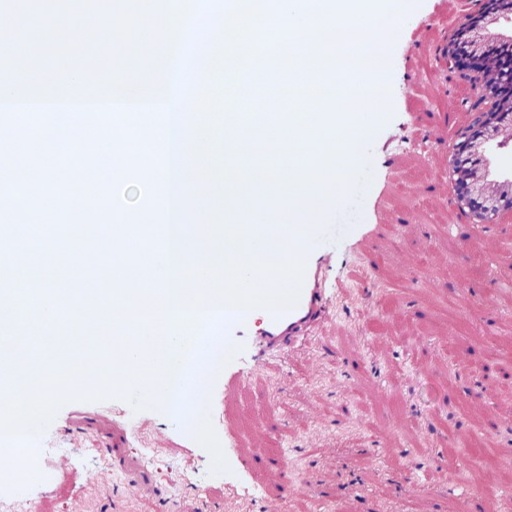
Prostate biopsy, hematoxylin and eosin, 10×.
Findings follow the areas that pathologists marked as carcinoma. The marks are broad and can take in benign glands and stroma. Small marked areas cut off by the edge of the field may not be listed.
No carcinoma. Benign prostate.